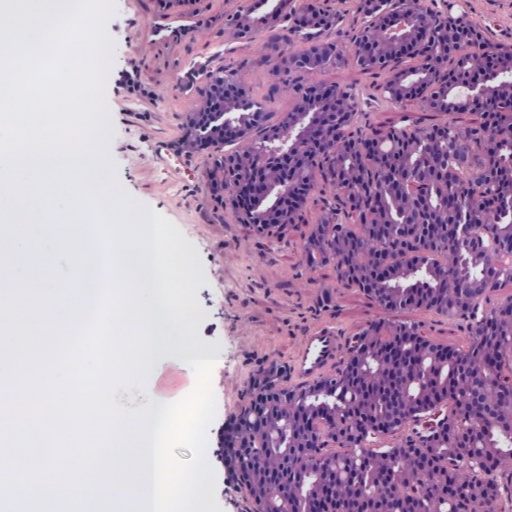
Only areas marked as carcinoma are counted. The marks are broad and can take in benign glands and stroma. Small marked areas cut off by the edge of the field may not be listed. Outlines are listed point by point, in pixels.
Prostate biopsy, hematoxylin and eosin, 10×.
Adenocarcinoma of the prostate, Gleason pattern 4 in about 85% of the tissue.
Pattern 4:
136,0 125,116 194,211 371,309 307,379 246,357 236,511 511,511 511,0